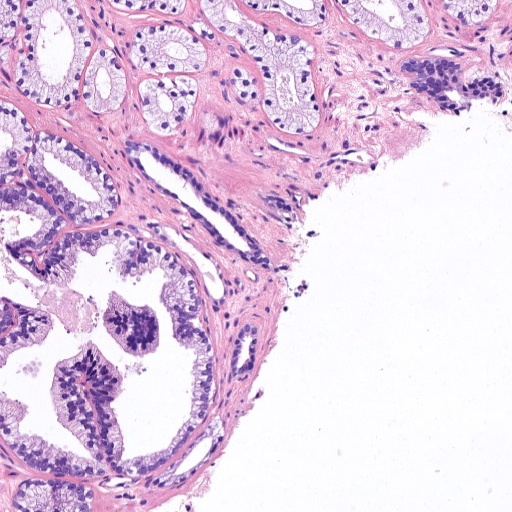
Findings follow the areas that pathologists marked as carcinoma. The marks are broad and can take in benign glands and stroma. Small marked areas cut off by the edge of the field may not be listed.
Prostate biopsy, hematoxylin and eosin, 10×.
Diagnosis: adenocarcinoma of the prostate
Gleason pattern 3: about 65% of the tissue